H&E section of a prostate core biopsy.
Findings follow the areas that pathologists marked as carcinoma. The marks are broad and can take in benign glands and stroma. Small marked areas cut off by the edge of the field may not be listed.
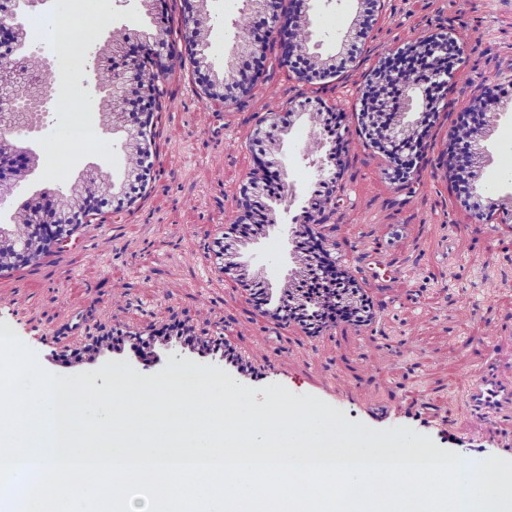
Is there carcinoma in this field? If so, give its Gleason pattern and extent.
No carcinoma. Benign prostate.